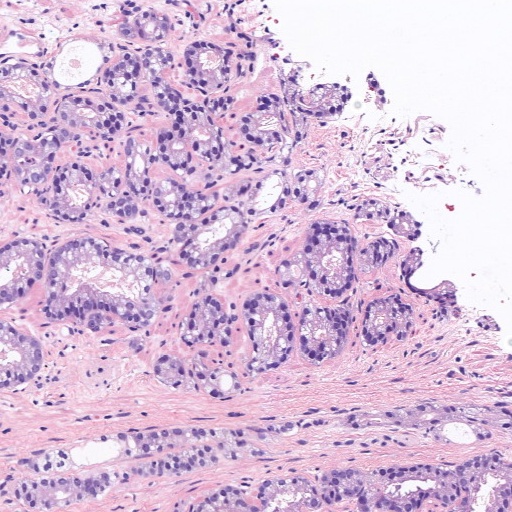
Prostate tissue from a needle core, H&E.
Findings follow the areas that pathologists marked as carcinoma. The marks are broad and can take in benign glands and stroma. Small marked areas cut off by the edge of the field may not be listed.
Prostatic adenocarcinoma, Gleason pattern 3 in about 70% of the tissue.